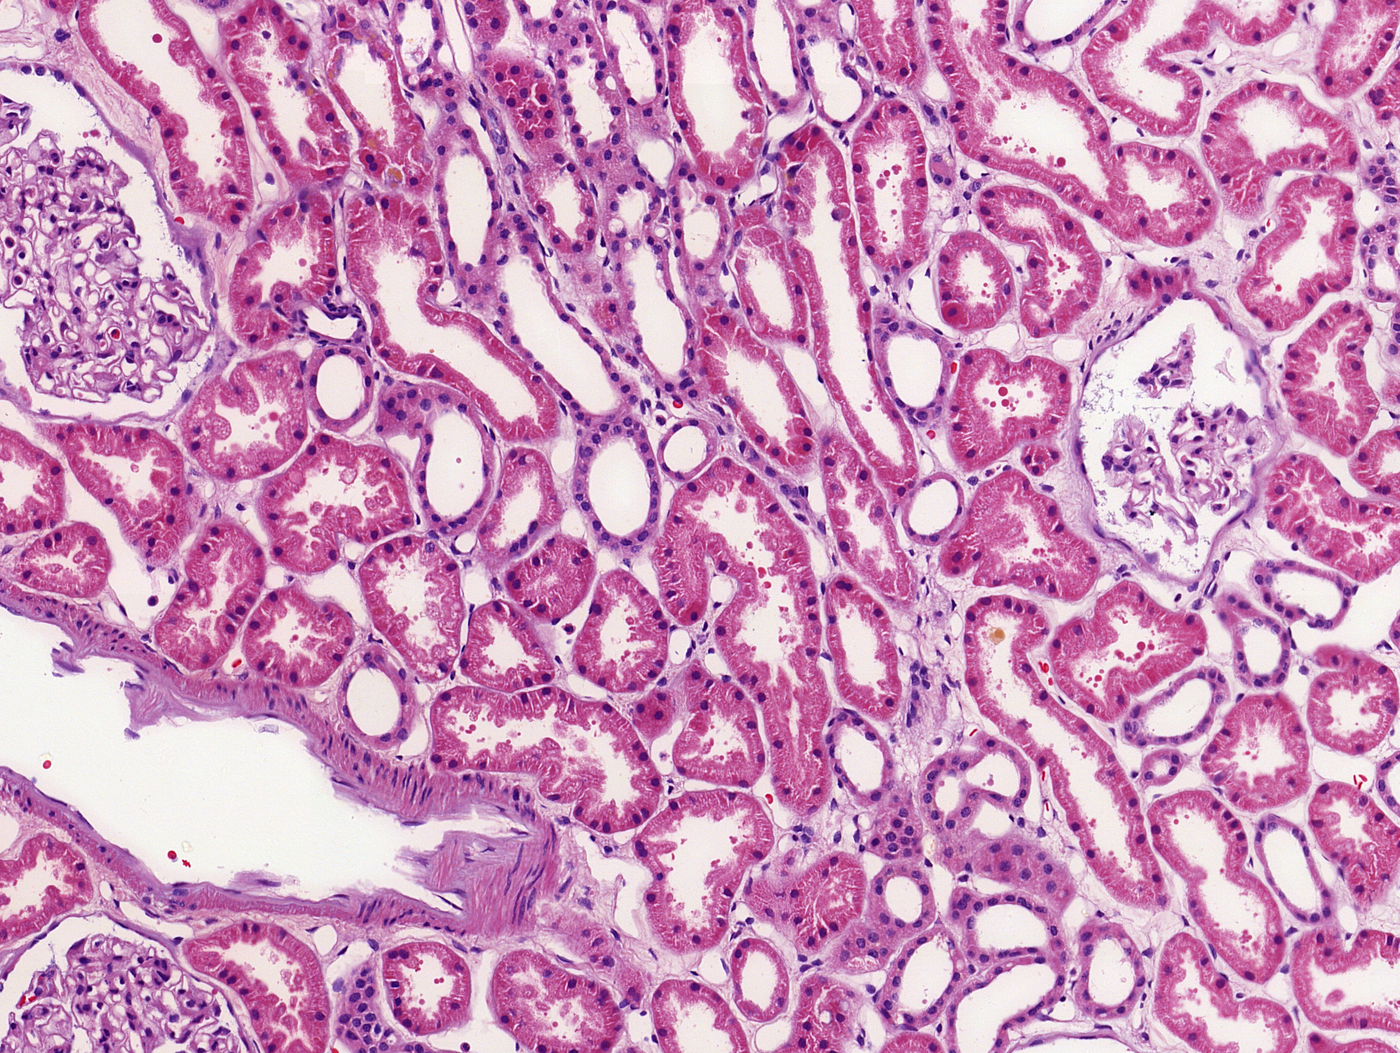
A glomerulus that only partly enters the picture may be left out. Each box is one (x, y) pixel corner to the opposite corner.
Renal histology.
Normal glomerulus: (0, 52) to (229, 419) (cut by the edge)
Normal glomerulus: (0, 910) to (260, 1052) (cut by the edge)
Normal glomerulus: (1071, 295) to (1284, 596)
3 glomeruli, none sclerosed.